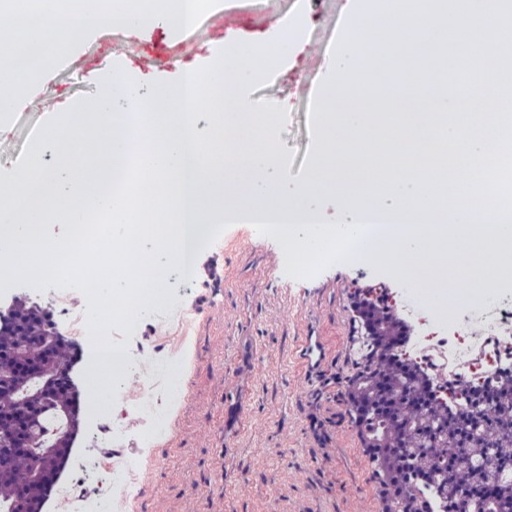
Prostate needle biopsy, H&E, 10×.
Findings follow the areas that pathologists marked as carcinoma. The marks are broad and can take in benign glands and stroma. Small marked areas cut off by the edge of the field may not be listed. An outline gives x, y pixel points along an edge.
Prostatic adenocarcinoma, Gleason pattern 4 in about 35% of the tissue.
There is a cribriform component.
Pattern 4:
0,310 0,511 50,511 84,432 79,361 53,314
353,282 346,300 366,353 309,402 306,434 325,447 329,432 351,427 379,511 511,511 511,366 488,378 430,371 412,351 389,285 370,275